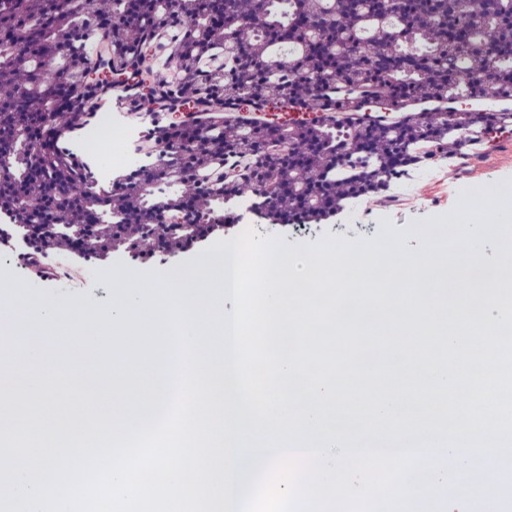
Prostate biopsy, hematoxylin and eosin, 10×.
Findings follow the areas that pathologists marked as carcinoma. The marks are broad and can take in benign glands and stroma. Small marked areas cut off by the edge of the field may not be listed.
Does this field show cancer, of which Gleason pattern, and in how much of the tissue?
Yes: adenocarcinoma of the prostate, Gleason pattern 4.
Pattern 4 in nearly all of the tissue.
There is a cribriform component.